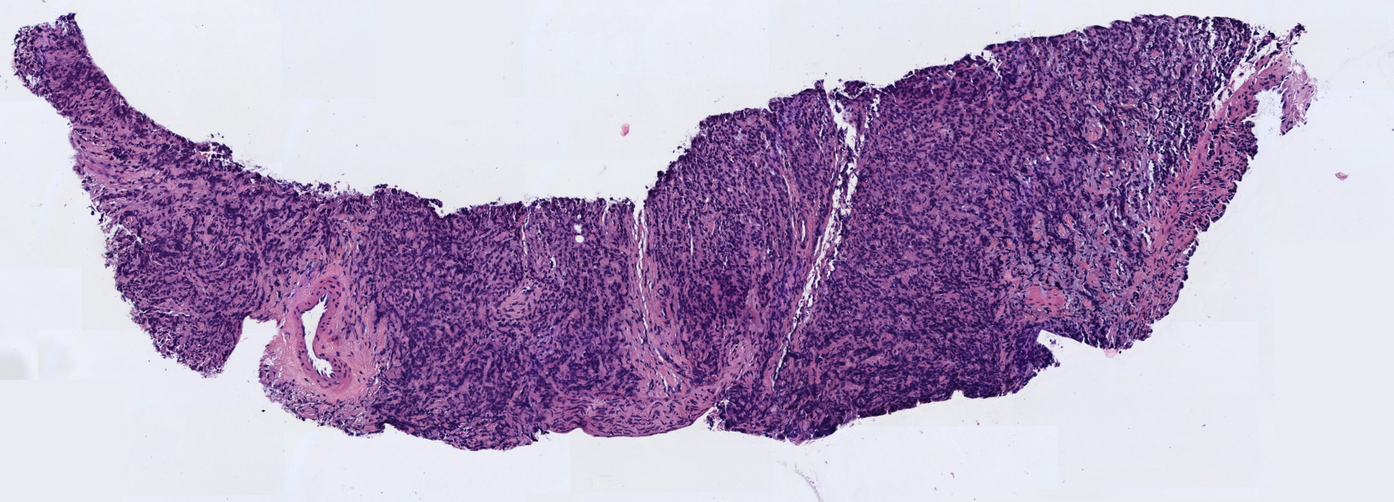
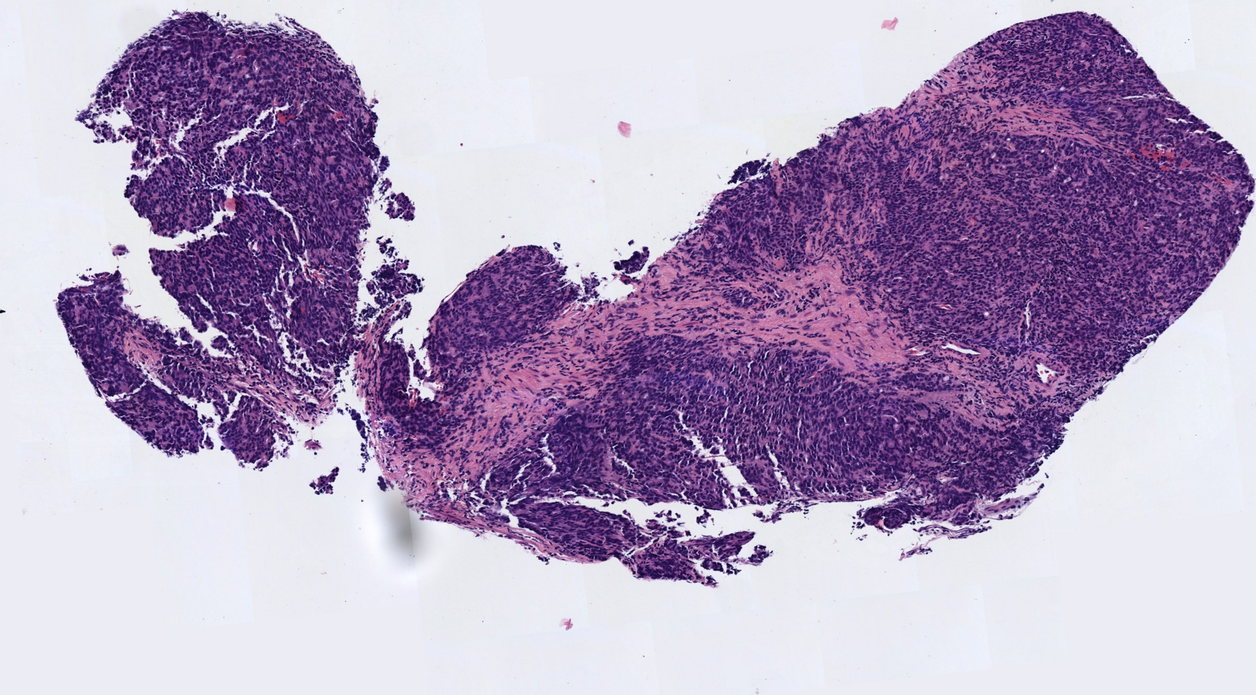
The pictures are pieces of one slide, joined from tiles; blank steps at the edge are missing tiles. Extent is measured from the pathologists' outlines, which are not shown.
H&E slide of a prostate biopsy.
Adenocarcinoma of the prostate, Gleason score 5+5=10, grade group 5.
Carcinoma involves about 45% of the tissue.